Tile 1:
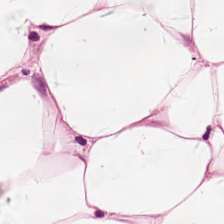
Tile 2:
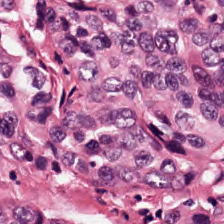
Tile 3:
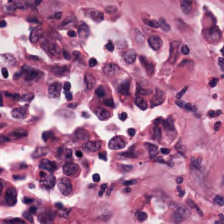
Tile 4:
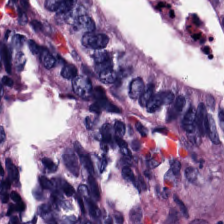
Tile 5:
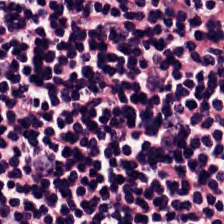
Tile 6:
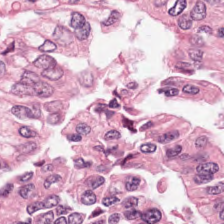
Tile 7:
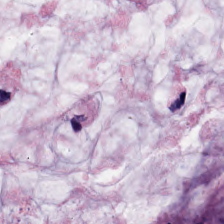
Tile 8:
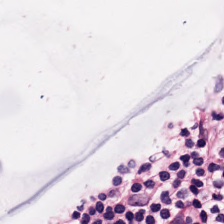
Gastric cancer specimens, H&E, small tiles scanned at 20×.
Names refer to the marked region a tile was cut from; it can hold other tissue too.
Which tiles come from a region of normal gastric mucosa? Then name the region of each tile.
None of them.
Tile 1: adipose tissue.
Tile 2: tumor epithelium.
Tile 3: tumor epithelium.
Tile 4: tumor epithelium.
Tile 5: lymphocyte aggregate.
Tile 6: tumor epithelium.
Tile 7: mucin.
Tile 8: mucin.